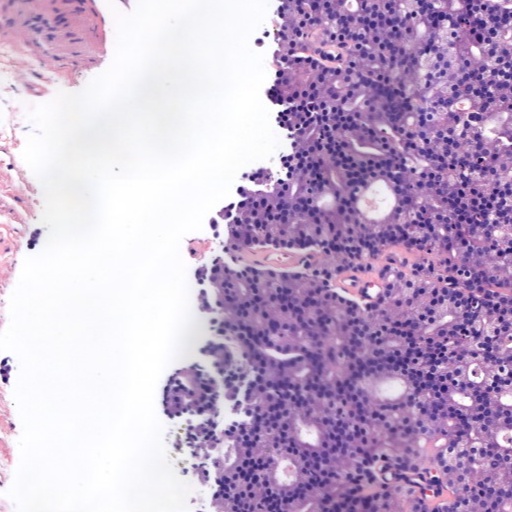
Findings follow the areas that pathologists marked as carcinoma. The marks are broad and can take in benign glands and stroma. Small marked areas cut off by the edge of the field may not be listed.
H&E section of a prostate core biopsy.
Diagnosis: adenocarcinoma of the prostate
Gleason pattern 4: about 75% of the tissue
Cribriform glands are present.